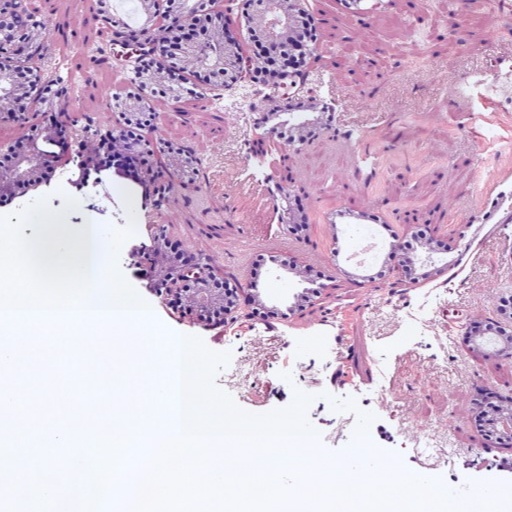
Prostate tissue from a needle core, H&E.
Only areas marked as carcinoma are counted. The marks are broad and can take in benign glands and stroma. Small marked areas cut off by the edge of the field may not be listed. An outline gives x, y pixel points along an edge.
Adenocarcinoma of the prostate, Gleason pattern 3 in about 25% of the tissue.
Pattern 3:
(98, 117) (155, 169) (207, 187) (240, 139) (298, 151) (337, 135) (344, 104) (302, 91) (351, 26) (406, 0) (135, 0) (138, 21) (91, 0) (117, 48)
(504, 281) (464, 306) (460, 336) (468, 363) (484, 382) (473, 424) (488, 447) (511, 454) (511, 281)